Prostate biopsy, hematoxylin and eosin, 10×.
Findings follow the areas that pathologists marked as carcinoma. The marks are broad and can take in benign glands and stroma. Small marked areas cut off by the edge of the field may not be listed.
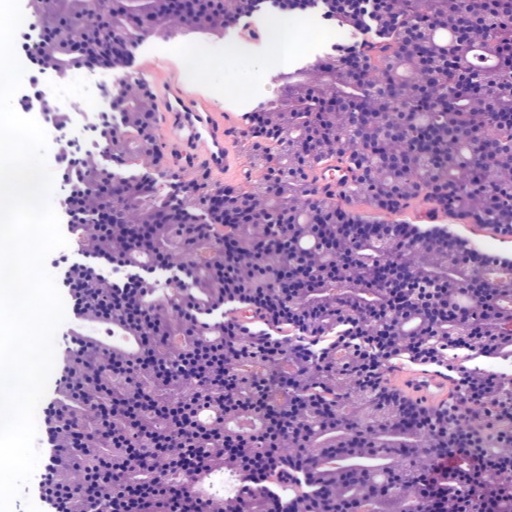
Prostatic adenocarcinoma, Gleason pattern 4 in about 70% of the tissue.
There is a cribriform component.